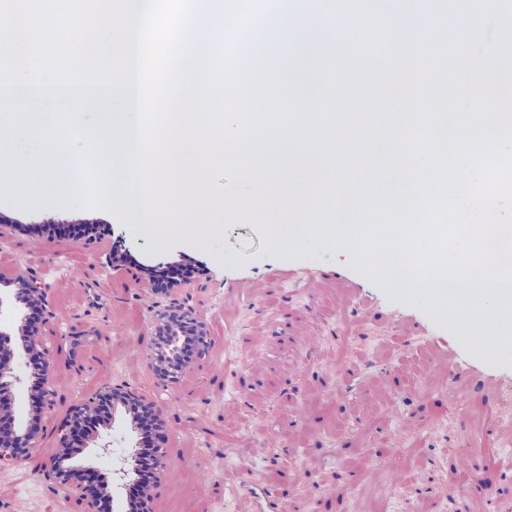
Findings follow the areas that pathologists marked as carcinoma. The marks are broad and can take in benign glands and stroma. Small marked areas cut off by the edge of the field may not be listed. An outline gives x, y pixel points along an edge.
H&E section of a prostate core biopsy.
No carcinoma. Benign prostate.